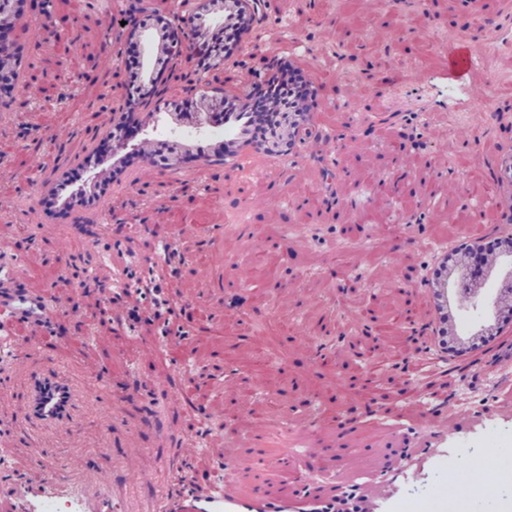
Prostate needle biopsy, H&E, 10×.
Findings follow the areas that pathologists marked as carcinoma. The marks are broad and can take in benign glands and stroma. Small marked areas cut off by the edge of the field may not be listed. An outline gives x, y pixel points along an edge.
Benign prostatic tissue; no carcinoma.